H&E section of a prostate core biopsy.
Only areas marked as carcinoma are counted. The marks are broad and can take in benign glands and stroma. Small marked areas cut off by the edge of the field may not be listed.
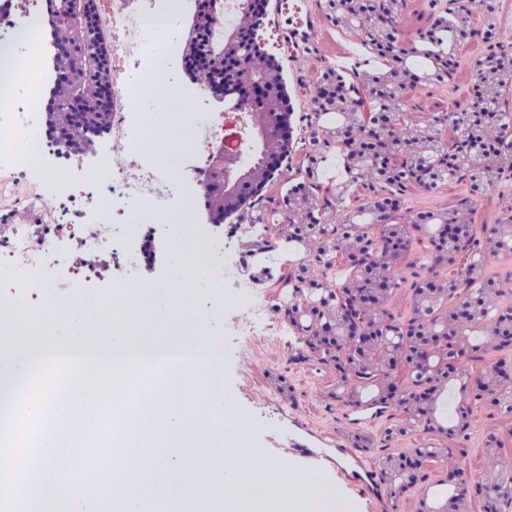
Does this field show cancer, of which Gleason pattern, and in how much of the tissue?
Yes: prostatic adenocarcinoma, Gleason pattern 4.
Pattern 4 in about 80% of the tissue.